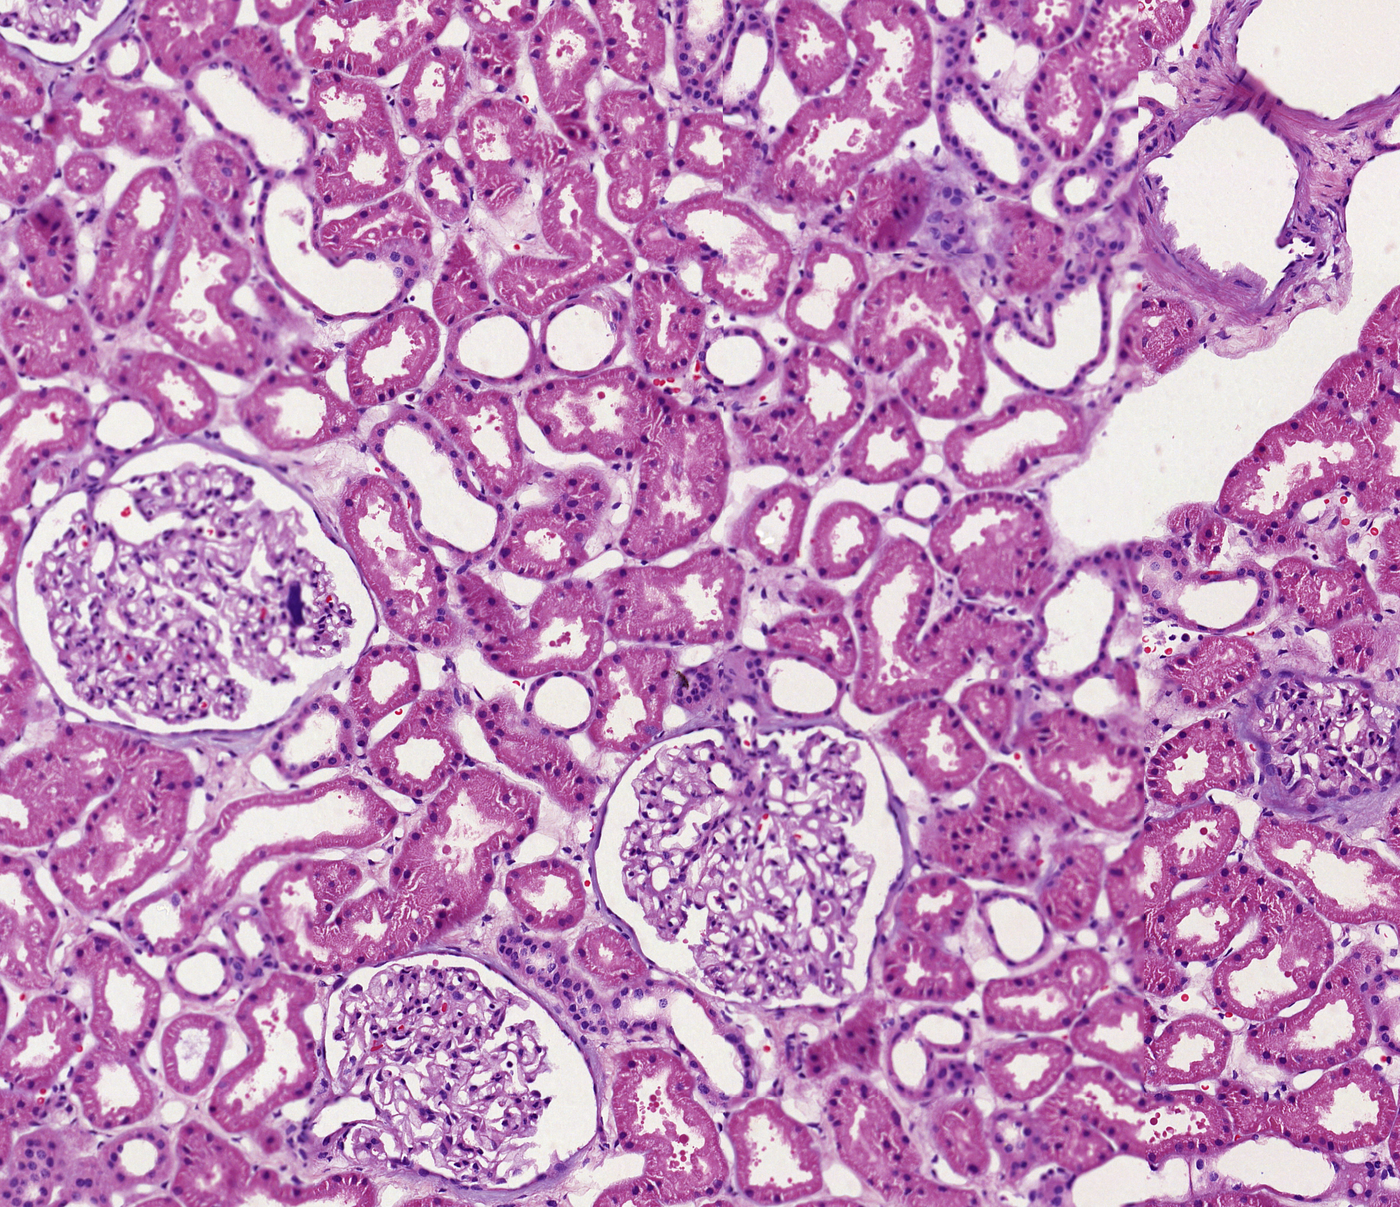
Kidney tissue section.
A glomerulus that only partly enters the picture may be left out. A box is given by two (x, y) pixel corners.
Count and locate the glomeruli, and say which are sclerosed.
4 glomeruli, none sclerotic.
Non-sclerosed:
- (11, 427)-(382, 746)
- (317, 945)-(595, 1200)
- (587, 685)-(905, 1017)
- (1237, 662)-(1399, 830) (cut by the edge)